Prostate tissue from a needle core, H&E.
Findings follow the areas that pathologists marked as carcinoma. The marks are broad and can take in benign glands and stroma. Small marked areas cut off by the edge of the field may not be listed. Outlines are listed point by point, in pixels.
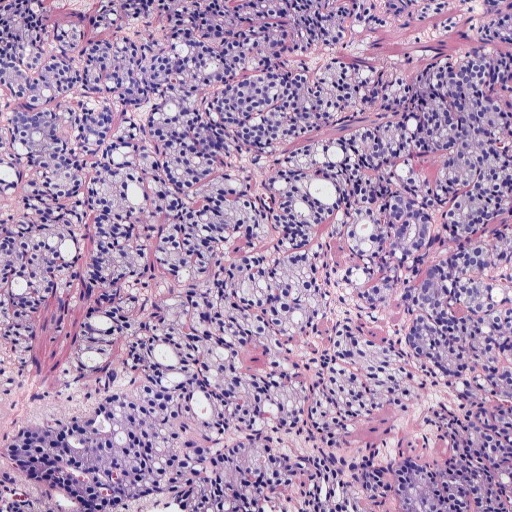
Prostatic adenocarcinoma, Gleason pattern 4 in nearly all of the tissue.
Cribriform pattern: absent.
Pattern 4:
(0, 0) (0, 511) (511, 511) (511, 0)